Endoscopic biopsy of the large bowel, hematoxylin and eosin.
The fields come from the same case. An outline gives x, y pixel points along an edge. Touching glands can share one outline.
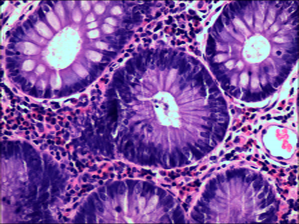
Glands in the picture above:
1,141 0,223 52,223 47,206 64,179 26,142
9,76 35,97 86,87 150,13 151,0 41,0 9,40
73,221 184,223 179,202 161,188 142,180 115,181 109,186 99,187 80,206
139,48 115,72 107,101 87,115 80,138 96,155 116,150 137,164 170,168 202,157 228,124 219,89 194,57
279,203 267,181 259,175 247,176 244,168 218,174 206,185 191,216 197,223 273,223
298,0 236,0 223,8 208,30 206,52 226,91 244,101 262,100 285,79 298,58
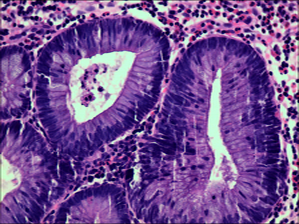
Glands in the picture above:
16,45 0,49 0,117 4,118 19,114 26,108 31,86 29,57 21,47
0,124 0,223 38,223 51,200 73,181 70,162 50,153 29,124
158,27 130,18 91,20 47,44 38,59 36,105 63,153 81,160 152,107 168,60
125,199 120,188 113,184 87,188 72,195 61,204 54,223 129,223
245,44 202,39 176,66 155,124 161,133 139,150 142,179 130,204 145,223 260,223 283,193 273,92
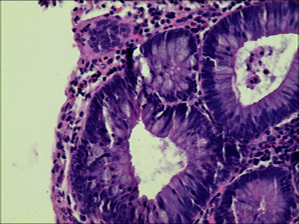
Glands in the picture above:
187,29 157,34 133,59 129,48 124,76 92,99 71,181 106,223 189,223 209,195 222,137 195,107 165,108 159,99 192,90 197,57
298,0 243,8 208,33 202,87 228,135 251,139 298,111
290,175 279,167 242,175 225,192 214,217 216,223 287,223 295,207
This is low-grade intraepithelial neoplasia.